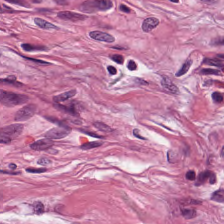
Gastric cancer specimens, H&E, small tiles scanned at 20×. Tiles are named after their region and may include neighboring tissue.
Tissue type: stroma.
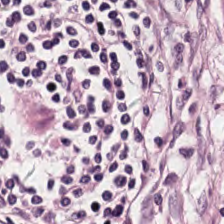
Tissue type: lymphocyte aggregate.